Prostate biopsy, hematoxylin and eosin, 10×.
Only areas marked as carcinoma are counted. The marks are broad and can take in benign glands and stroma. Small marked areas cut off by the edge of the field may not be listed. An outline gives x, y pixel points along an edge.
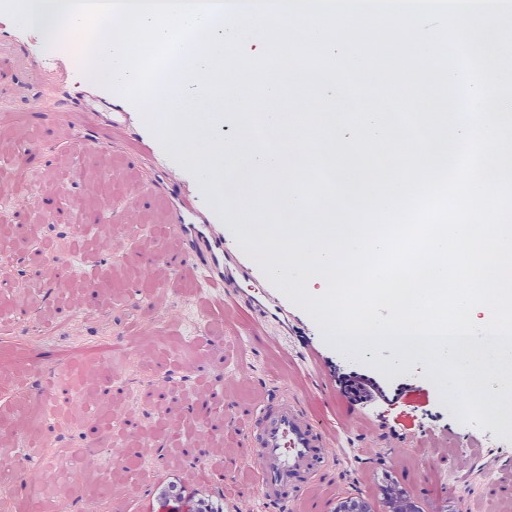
Prostatic adenocarcinoma, Gleason pattern 3 in about 25% of the tissue.
Pattern 3:
(179, 511) (511, 511) (511, 457) (397, 409) (237, 409) (201, 431)